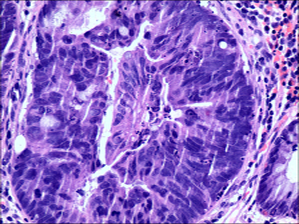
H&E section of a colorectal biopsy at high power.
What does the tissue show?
Colorectal adenocarcinoma.